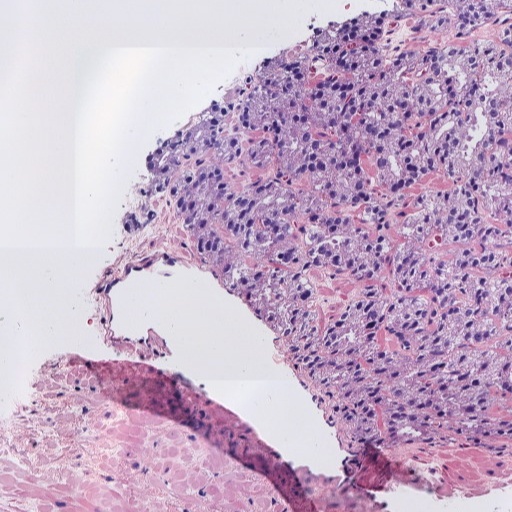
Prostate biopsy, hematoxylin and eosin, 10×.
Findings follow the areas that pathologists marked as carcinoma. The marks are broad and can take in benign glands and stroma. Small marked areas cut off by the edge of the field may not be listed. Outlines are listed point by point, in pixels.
Adenocarcinoma, Gleason pattern 5 in about 60% of the tissue.
Pattern 5:
(404, 1) (302, 42) (154, 152) (148, 202) (120, 229) (151, 230) (154, 199) (168, 201) (191, 249) (236, 272) (237, 298) (285, 340) (351, 450) (502, 459) (511, 419) (489, 408) (511, 402) (511, 0)